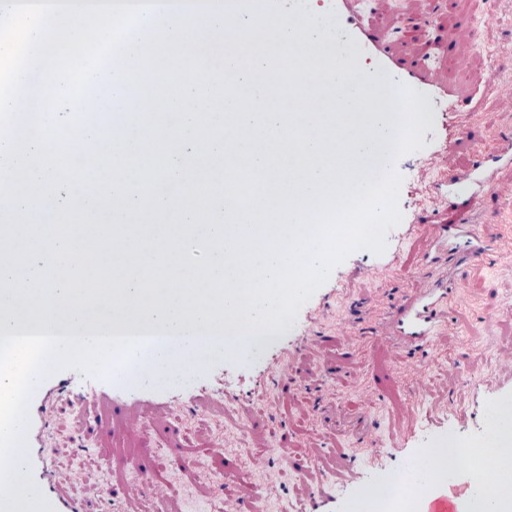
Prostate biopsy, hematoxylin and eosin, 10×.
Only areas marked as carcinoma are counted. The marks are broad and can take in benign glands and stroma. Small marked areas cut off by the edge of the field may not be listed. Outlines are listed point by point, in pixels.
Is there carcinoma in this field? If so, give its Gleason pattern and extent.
Benign prostatic tissue; no carcinoma.